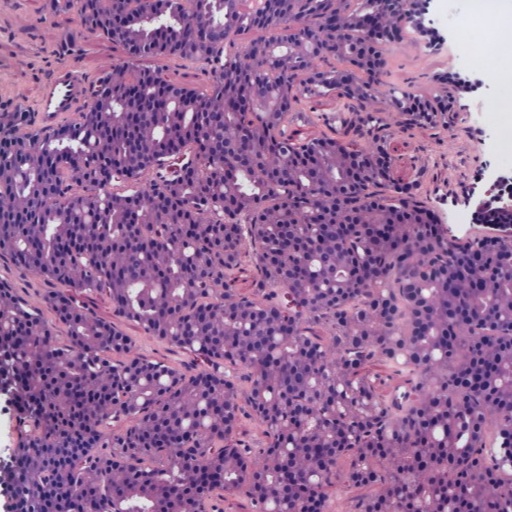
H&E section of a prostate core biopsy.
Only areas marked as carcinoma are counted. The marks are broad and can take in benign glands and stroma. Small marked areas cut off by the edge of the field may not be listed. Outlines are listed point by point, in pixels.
Adenocarcinoma, Gleason pattern 4 in nearly all of the tissue.
Cribriform pattern: absent.
Pattern 4:
30,0 115,61 62,83 51,123 0,97 13,511 511,511 511,207 465,245 435,207 477,129 457,62 421,60 418,2